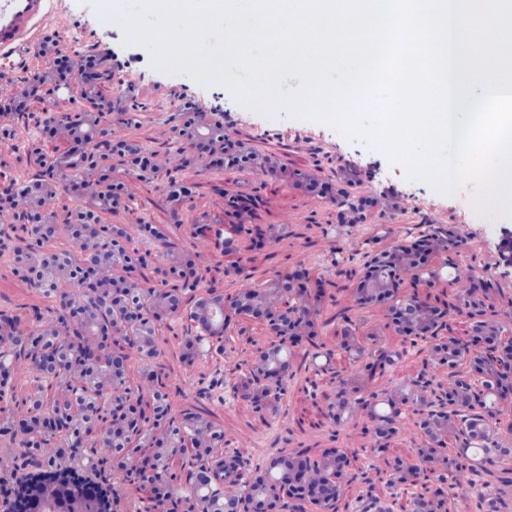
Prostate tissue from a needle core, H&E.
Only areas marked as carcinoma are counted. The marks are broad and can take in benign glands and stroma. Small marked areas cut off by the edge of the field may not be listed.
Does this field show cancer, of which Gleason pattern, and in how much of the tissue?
Yes: prostatic adenocarcinoma, Gleason pattern 4.
Pattern 4 in about 85% of the tissue.